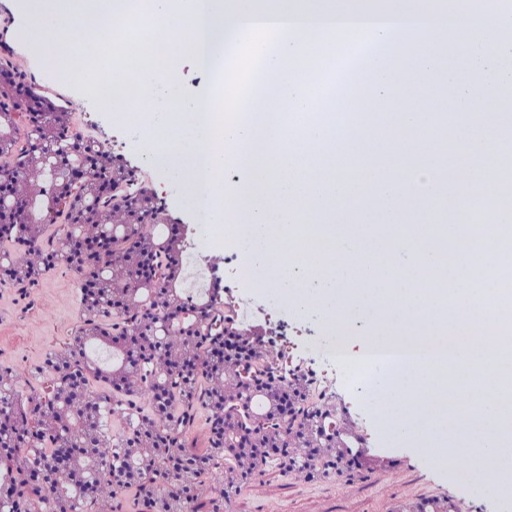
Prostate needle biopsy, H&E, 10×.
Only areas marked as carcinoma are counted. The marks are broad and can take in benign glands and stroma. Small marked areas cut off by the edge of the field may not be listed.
Diagnosis: prostatic adenocarcinoma
Gleason pattern 4: about 85% of the tissue
No cribriform glands.